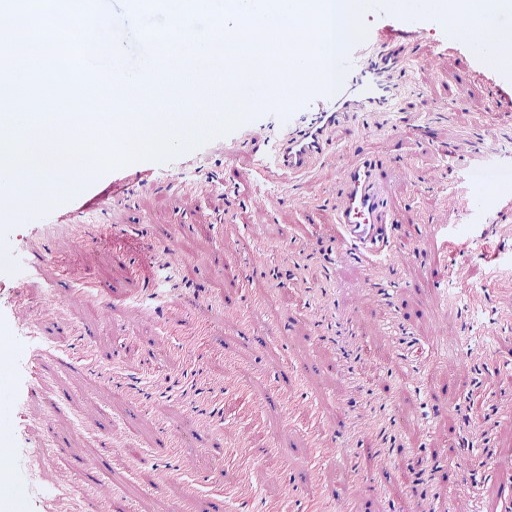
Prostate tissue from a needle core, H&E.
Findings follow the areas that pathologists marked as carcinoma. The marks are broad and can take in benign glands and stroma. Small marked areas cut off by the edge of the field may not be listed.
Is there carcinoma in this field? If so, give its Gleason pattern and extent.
No carcinoma. Benign prostate.